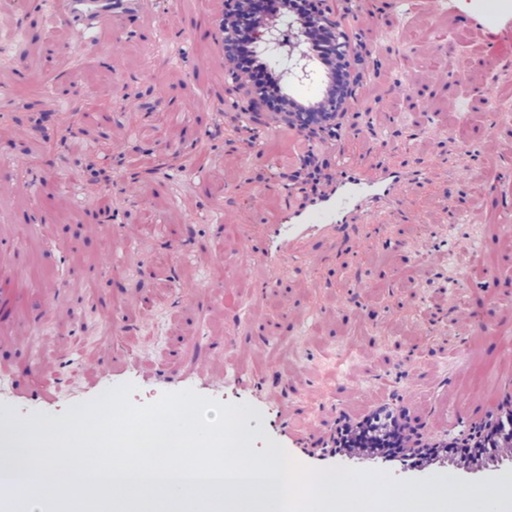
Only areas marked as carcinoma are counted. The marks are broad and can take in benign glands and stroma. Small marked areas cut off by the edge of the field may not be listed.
Prostate needle biopsy, H&E, 10×.
No carcinoma. Benign prostate.